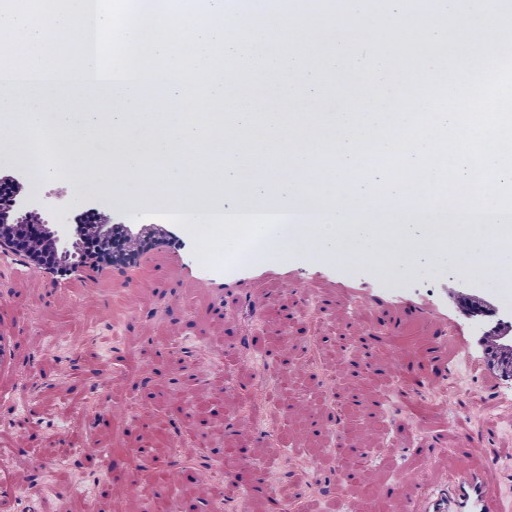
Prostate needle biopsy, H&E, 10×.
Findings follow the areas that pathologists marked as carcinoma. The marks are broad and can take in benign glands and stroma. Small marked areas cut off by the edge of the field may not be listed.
No carcinoma. Benign prostate.